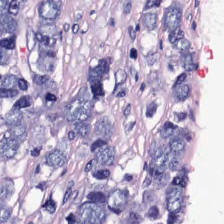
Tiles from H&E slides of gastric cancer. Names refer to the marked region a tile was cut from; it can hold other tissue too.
Tissue class: tumor epithelium.
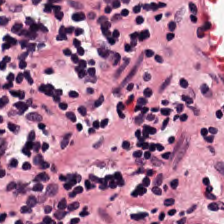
Tissue class: lymphocyte aggregate.
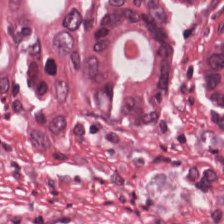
Tissue class: tumor epithelium.
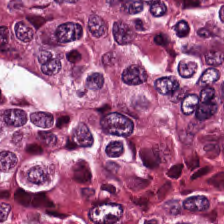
Tissue class: tumor epithelium.
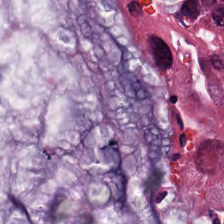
Tissue class: mucus.
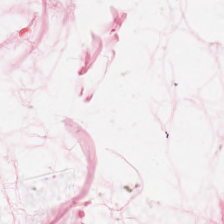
Tissue class: adipose tissue.